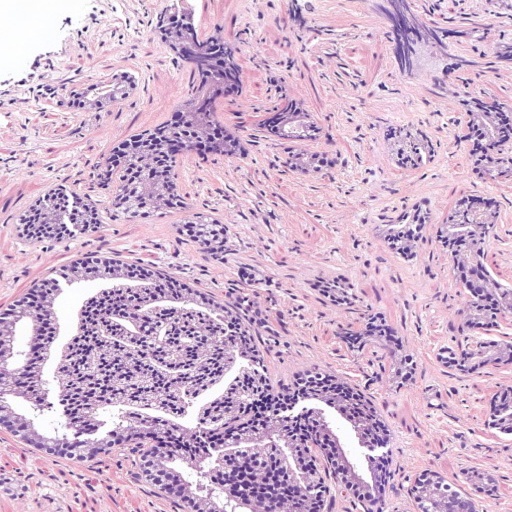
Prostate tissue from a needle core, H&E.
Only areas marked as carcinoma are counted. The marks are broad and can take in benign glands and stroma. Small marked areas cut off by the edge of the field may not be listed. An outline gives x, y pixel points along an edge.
Diagnosis: prostatic adenocarcinoma
Gleason pattern 4: about 40% of the tissue
Gleason pattern 3: under 5% of the tissue
Pattern 4:
(156, 0) (161, 92) (91, 153) (98, 207) (253, 292) (385, 328) (388, 392) (511, 446) (511, 36) (481, 44) (447, 117) (386, 112) (351, 138) (301, 73) (276, 72) (247, 98) (243, 42) (225, 17) (195, 0)
Pattern 3:
(386, 511) (484, 511) (455, 476) (428, 461) (408, 470) (398, 499)